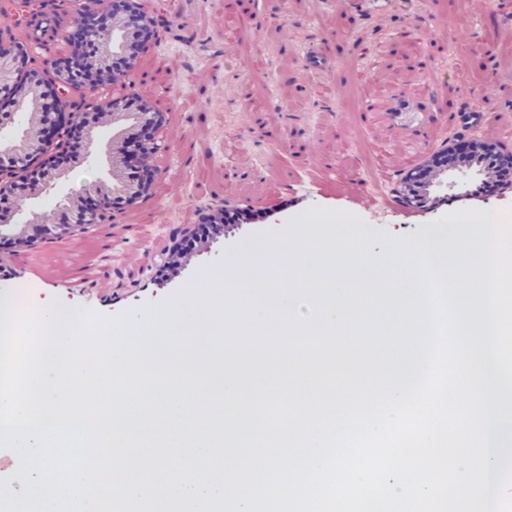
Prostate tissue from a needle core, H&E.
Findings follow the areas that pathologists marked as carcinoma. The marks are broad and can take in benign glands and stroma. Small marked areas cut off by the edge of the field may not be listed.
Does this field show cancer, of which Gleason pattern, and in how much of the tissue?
No carcinoma. Benign prostate.